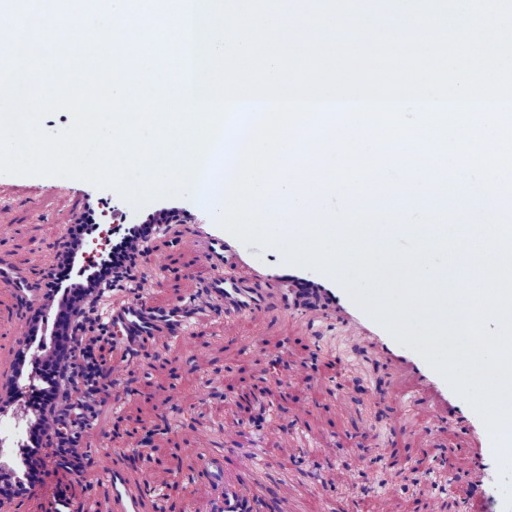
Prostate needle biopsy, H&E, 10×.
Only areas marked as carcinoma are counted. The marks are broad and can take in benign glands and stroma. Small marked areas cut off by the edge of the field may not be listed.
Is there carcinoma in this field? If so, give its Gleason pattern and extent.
Benign prostatic tissue; no carcinoma.